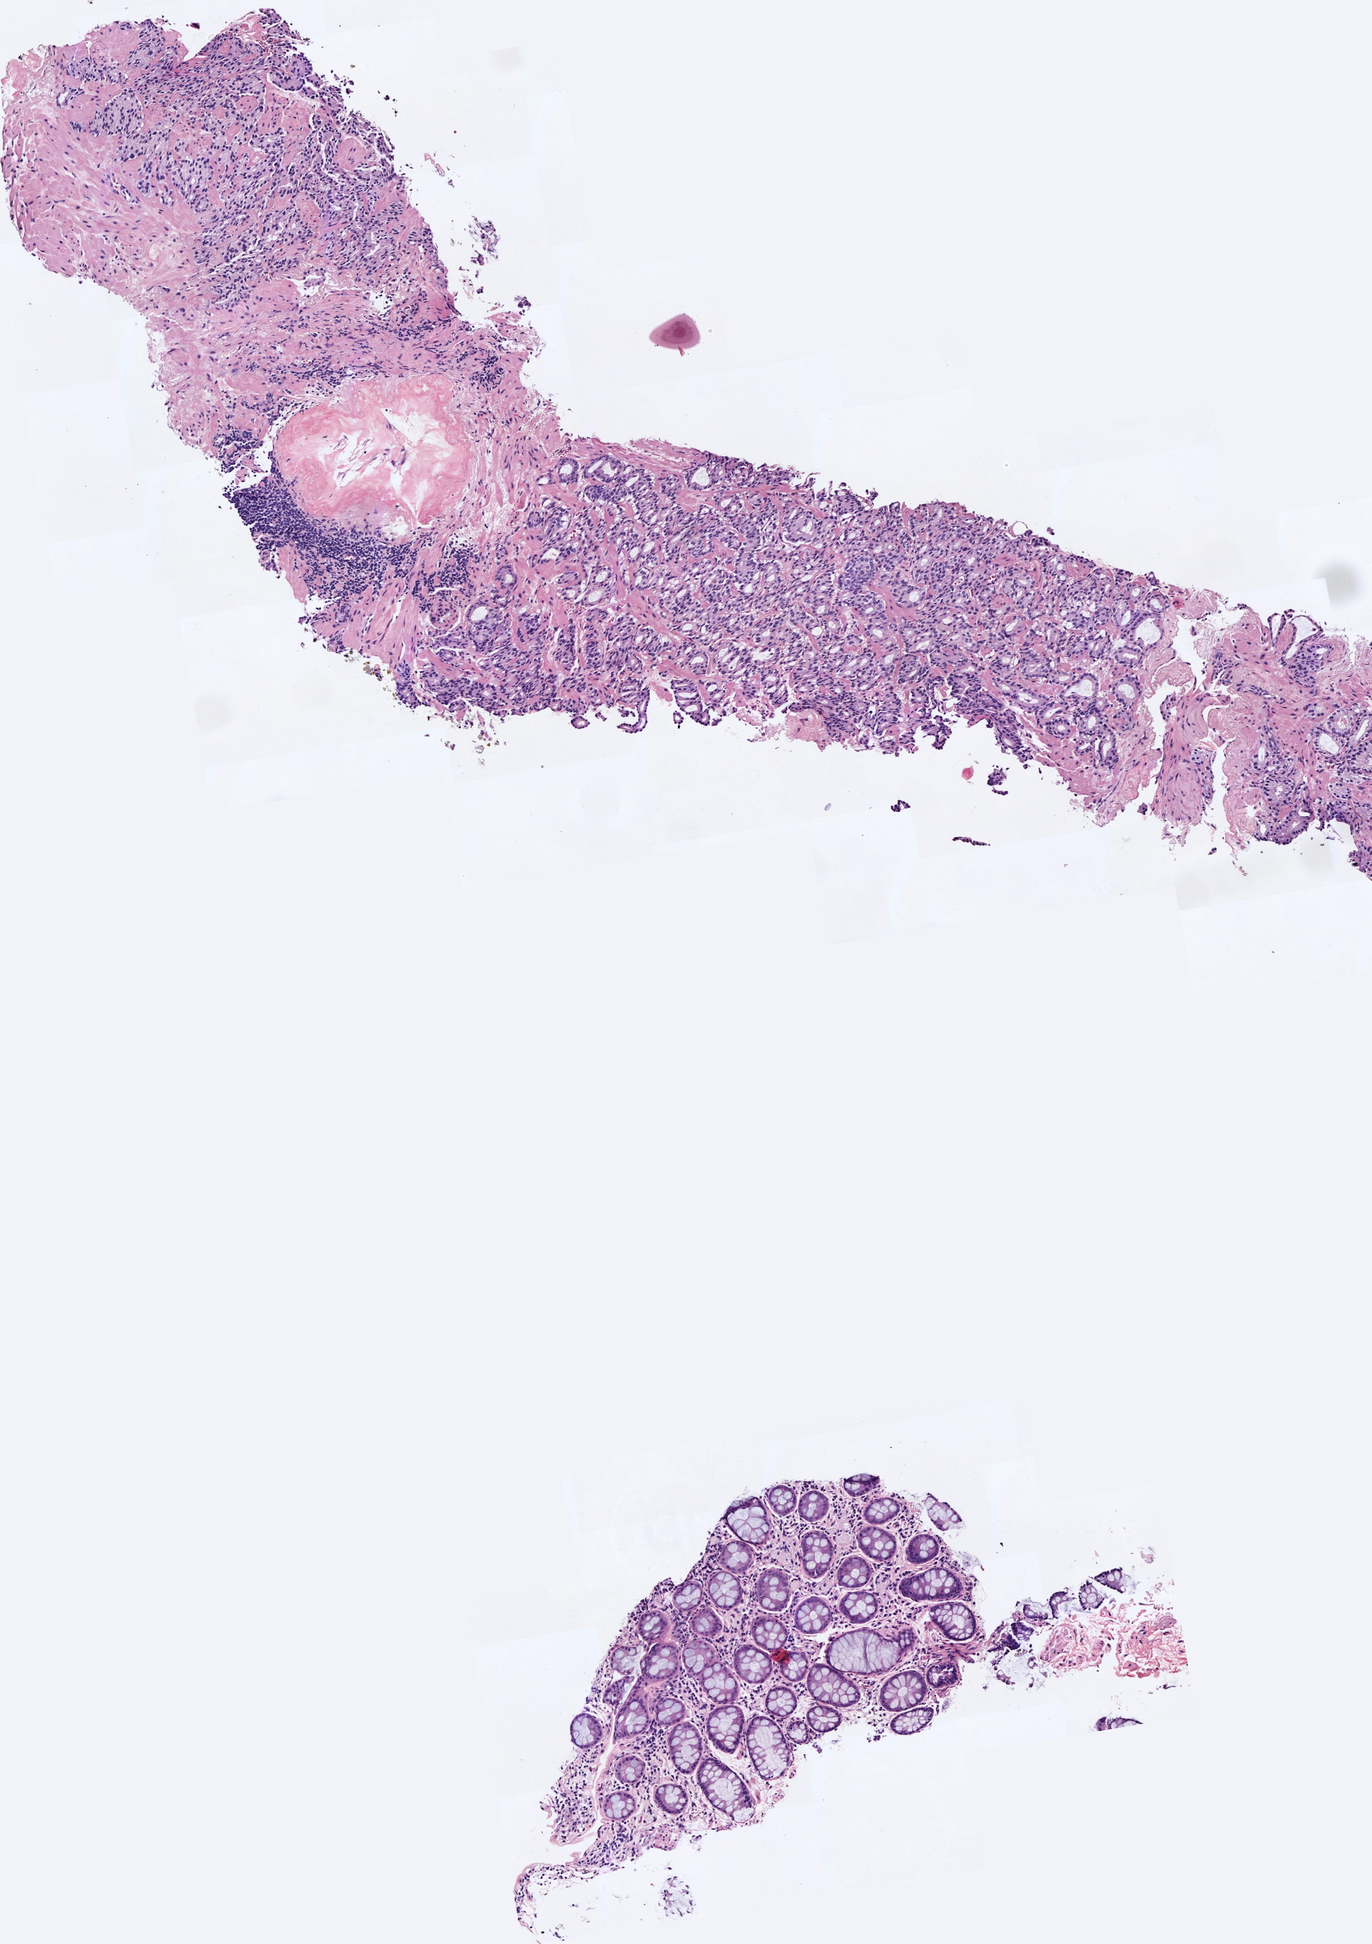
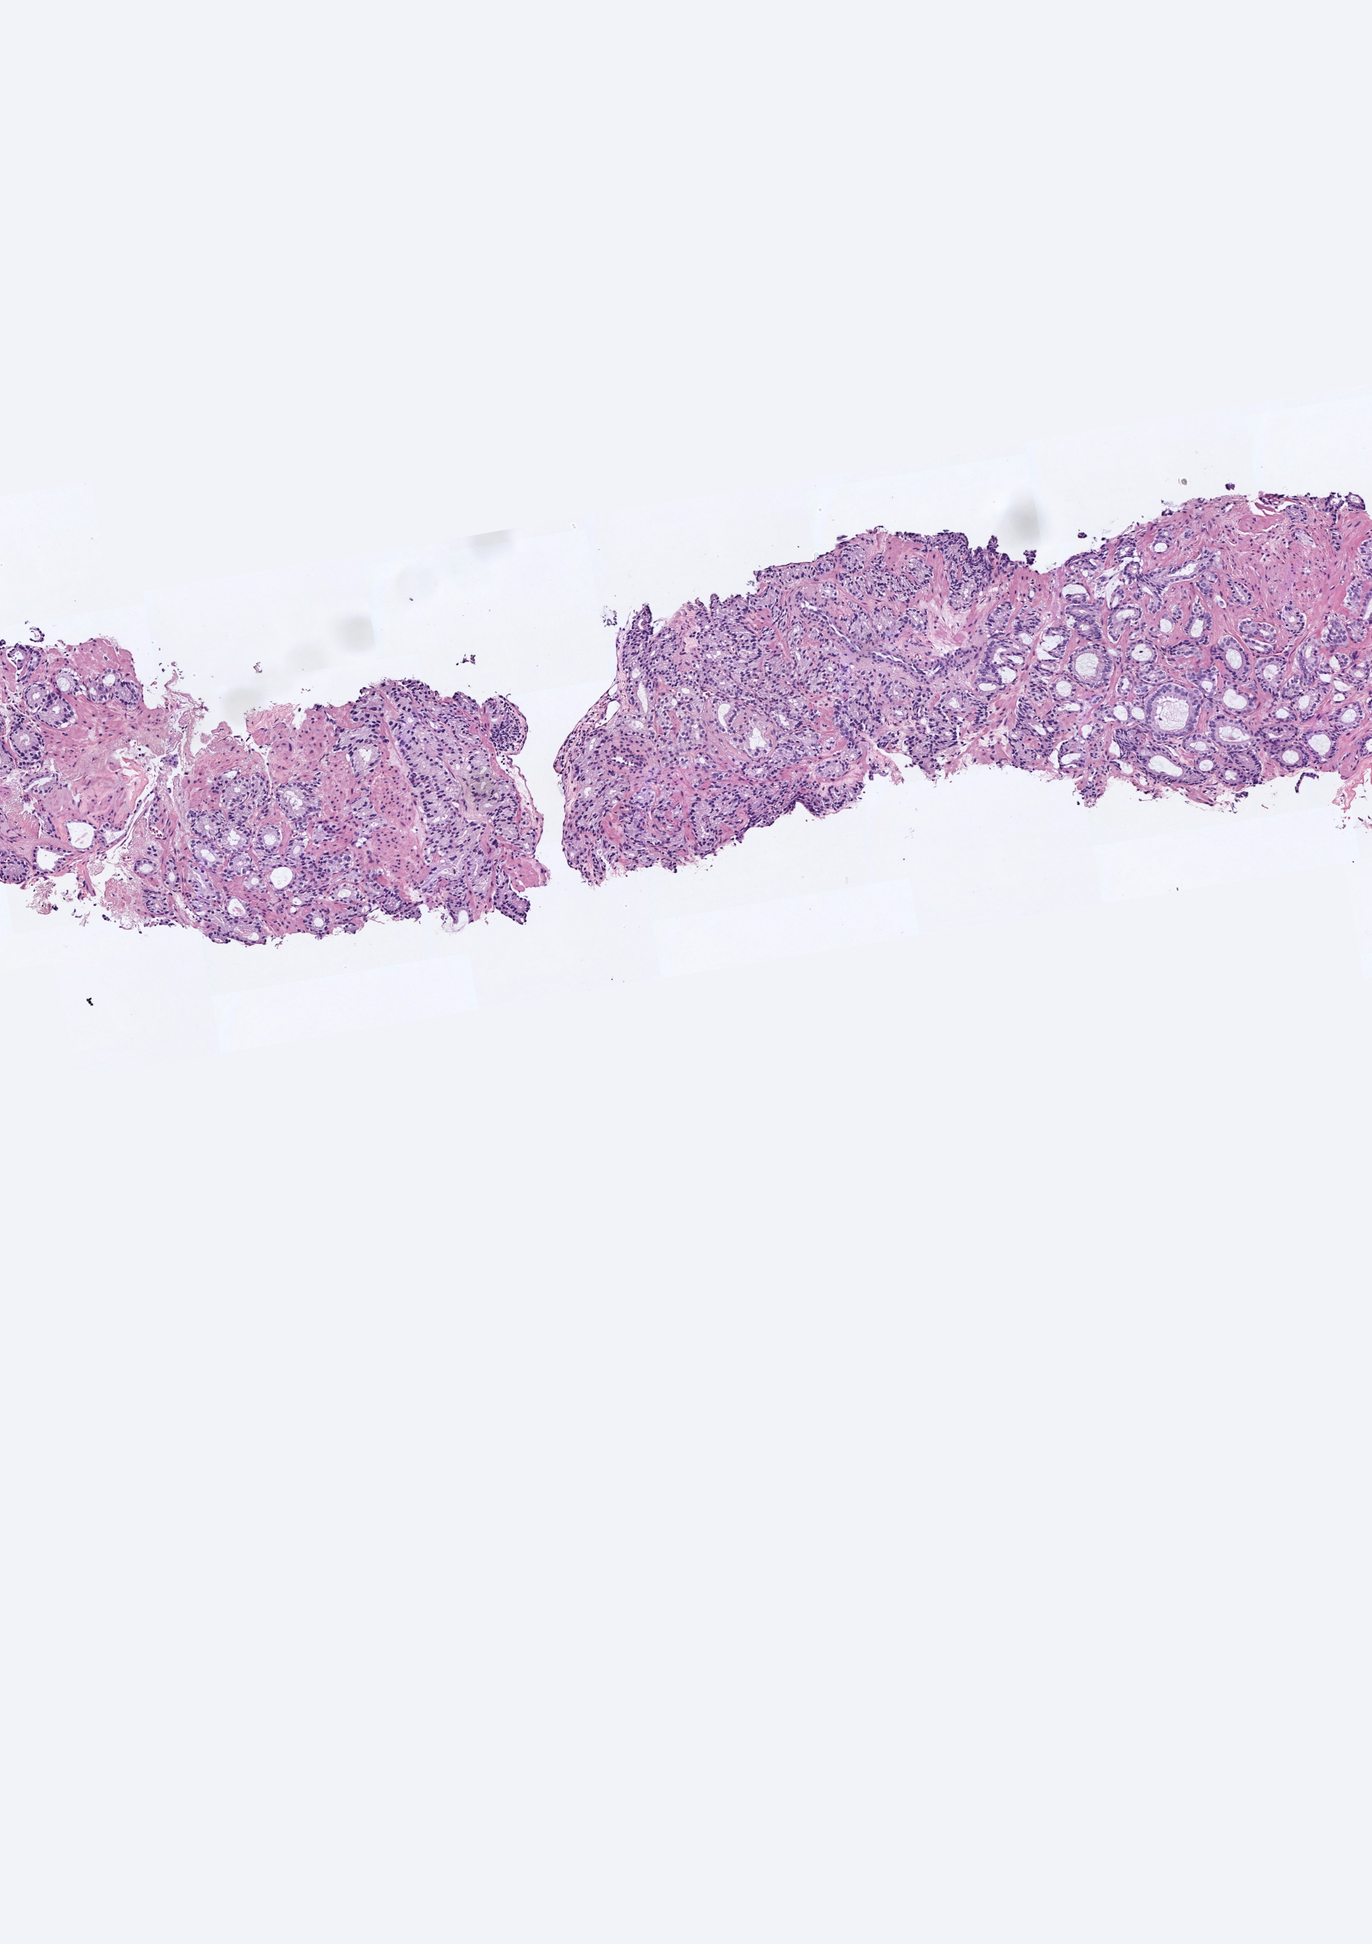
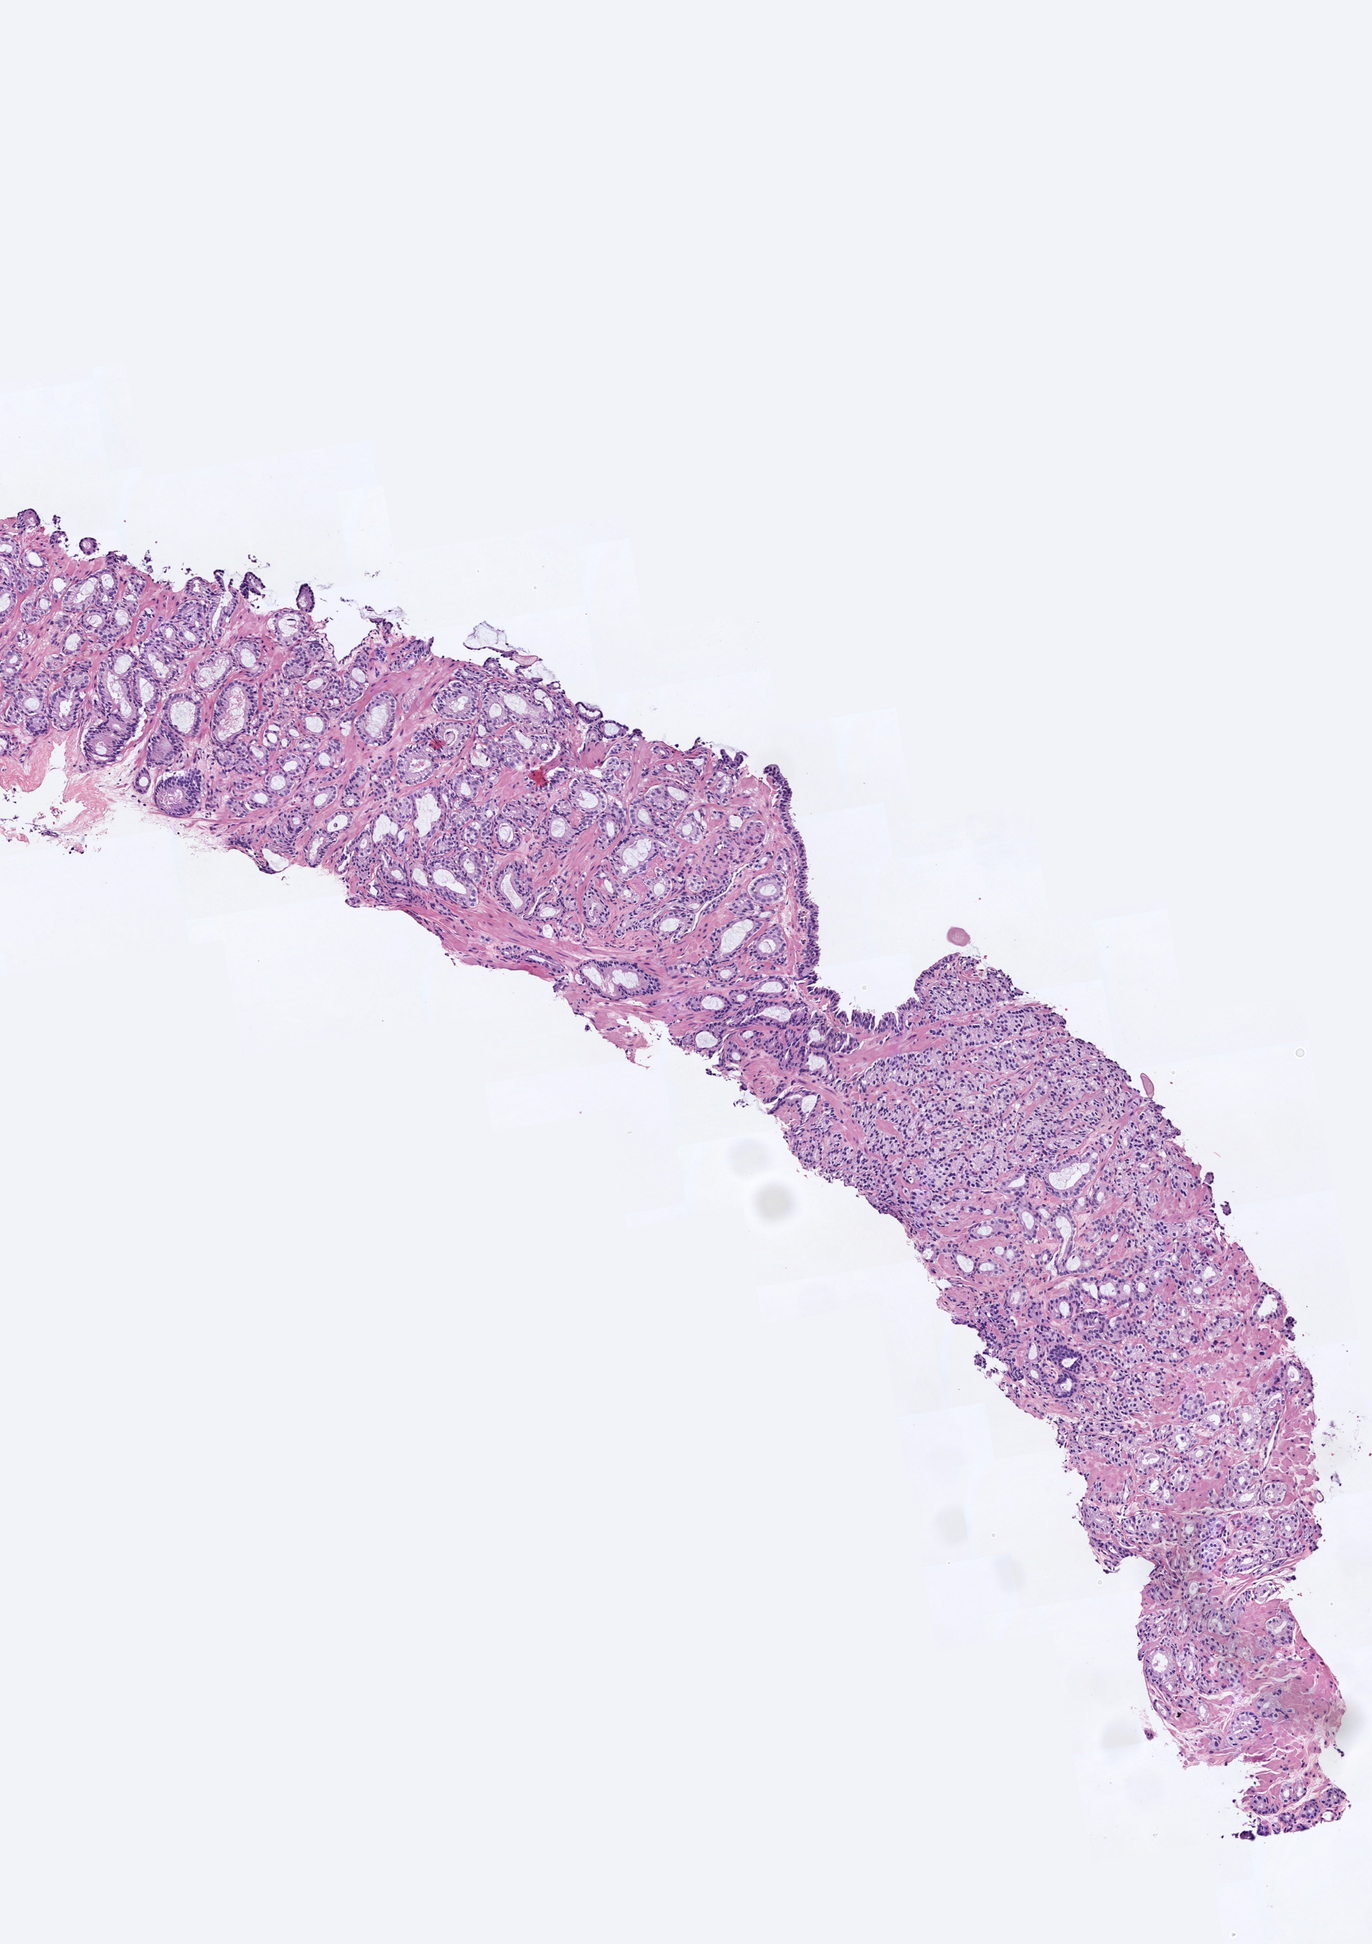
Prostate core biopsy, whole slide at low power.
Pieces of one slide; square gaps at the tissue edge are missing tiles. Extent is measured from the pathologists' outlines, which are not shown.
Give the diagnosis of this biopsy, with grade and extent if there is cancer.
Adenocarcinoma, Gleason score 4+3=7, grade group 3.
Carcinoma involves about 35% of the tissue.
Pattern 4 makes up nearly all of the tumor.